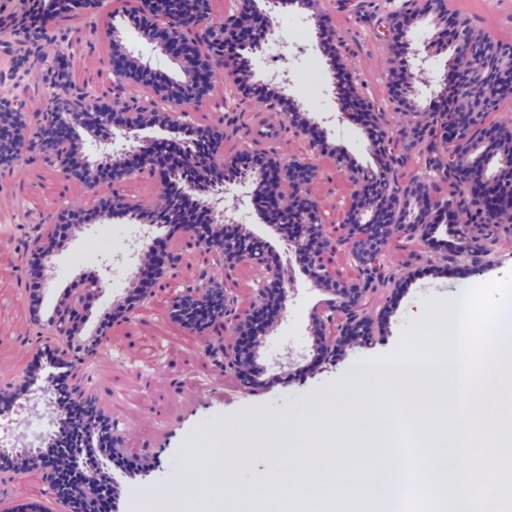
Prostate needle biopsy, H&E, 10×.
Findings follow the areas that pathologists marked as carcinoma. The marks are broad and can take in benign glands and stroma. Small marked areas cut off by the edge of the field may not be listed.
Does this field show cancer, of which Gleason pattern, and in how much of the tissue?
Benign prostatic tissue; no carcinoma.